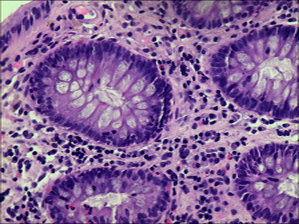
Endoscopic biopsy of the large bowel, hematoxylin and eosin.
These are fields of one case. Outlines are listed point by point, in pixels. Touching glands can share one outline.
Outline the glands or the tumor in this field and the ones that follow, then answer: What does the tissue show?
Crypts in the picture above:
31,78 42,112 98,142 144,141 167,119 171,86 156,61 112,41 51,53
166,177 100,167 57,179 45,201 54,223 154,223 170,199
174,0 177,12 197,28 213,28 249,16 267,3 267,0
213,54 206,72 218,89 242,107 259,114 271,111 276,119 298,116 298,29 265,25
251,149 236,170 237,194 257,217 270,223 298,223 298,145 270,143
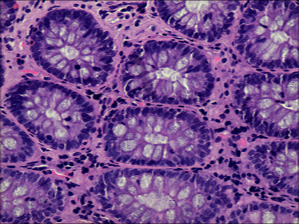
Crypts in the picture above:
16,0 0,0 0,33 7,29 15,18 17,11
0,115 0,162 24,160 35,146 33,141 14,123
0,168 0,223 56,223 63,209 58,186 38,174
7,94 5,103 11,112 53,148 77,147 95,131 88,114 91,105 62,86 41,80 26,81
51,10 30,32 31,52 37,63 64,80 92,87 103,83 115,54 111,38 88,12
90,189 102,210 121,223 209,223 222,207 231,206 215,181 189,172 113,170
104,125 106,150 123,162 191,165 201,163 209,152 205,122 189,110 128,108 118,111
123,63 128,94 147,102 198,104 207,100 213,87 205,56 175,41 136,44
155,0 157,13 172,27 195,40 219,38 231,24 238,0
227,223 298,223 298,211 262,203 250,206 245,213 234,211
247,74 236,92 237,114 263,135 298,136 298,72
254,0 241,21 239,51 256,65 298,67 298,6 291,0
249,152 255,167 265,177 298,195 298,142 266,142
Benign colorectal glands without dysplasia.